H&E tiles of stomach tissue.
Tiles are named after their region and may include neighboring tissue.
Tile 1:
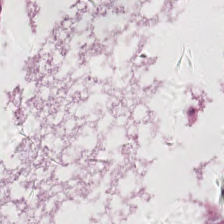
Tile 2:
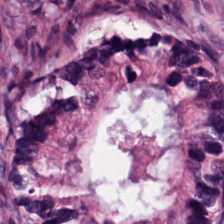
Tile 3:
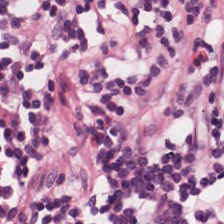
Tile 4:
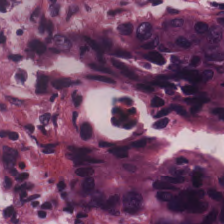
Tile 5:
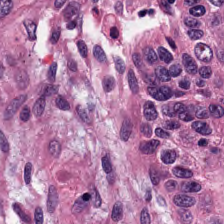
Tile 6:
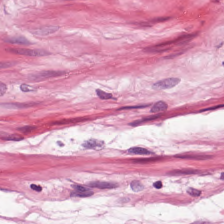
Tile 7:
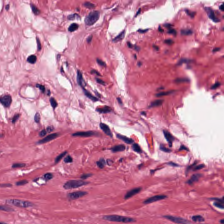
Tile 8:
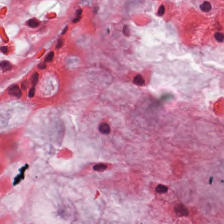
Tile 1: mucin.
Tile 2: tumor epithelium.
Tile 3: lymphocyte aggregate.
Tile 4: tumor epithelium.
Tile 5: tumor epithelium.
Tile 6: smooth muscle.
Tile 7: smooth muscle.
Tile 8: mucin.